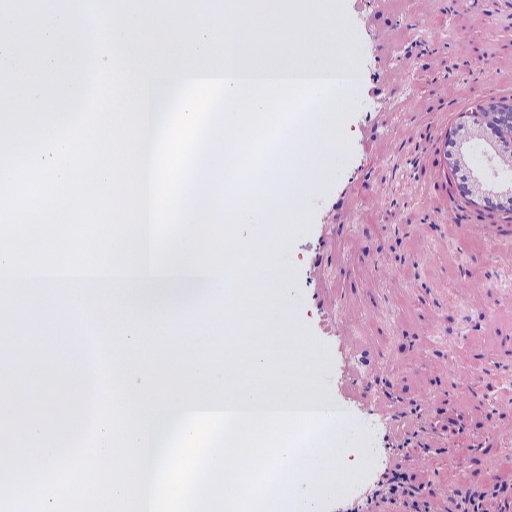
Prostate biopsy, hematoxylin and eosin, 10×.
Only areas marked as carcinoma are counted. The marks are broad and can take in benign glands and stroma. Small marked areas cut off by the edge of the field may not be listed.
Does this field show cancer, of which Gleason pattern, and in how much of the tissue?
Benign prostatic tissue; no carcinoma.